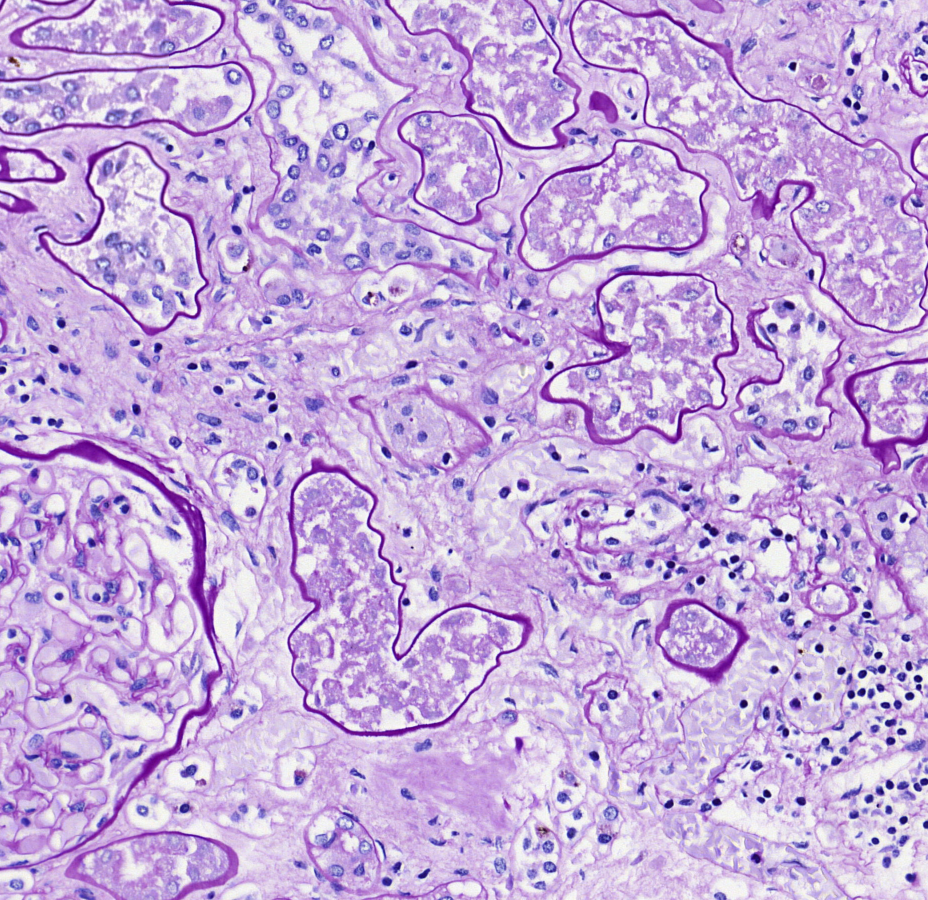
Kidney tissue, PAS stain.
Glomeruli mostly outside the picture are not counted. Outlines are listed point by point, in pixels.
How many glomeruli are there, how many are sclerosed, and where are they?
One non-sclerosed glomerulus.
Non-sclerosed:
- 59,441 0,442 0,864 72,845 173,757 217,681 229,612 219,535 176,488 (cut by the edge)